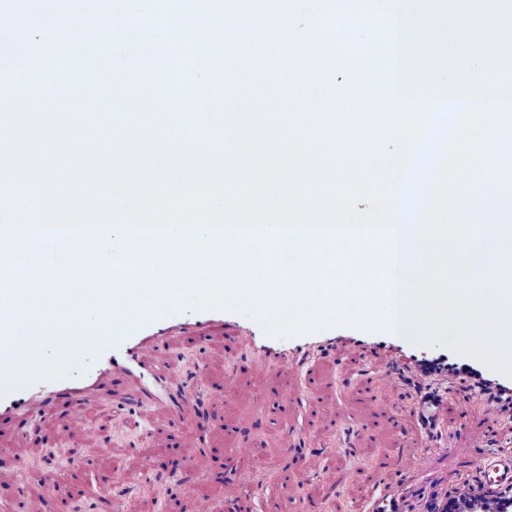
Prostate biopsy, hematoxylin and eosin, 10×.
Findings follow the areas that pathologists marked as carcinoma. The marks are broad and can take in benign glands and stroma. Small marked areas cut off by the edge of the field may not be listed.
No carcinoma. Benign prostate.